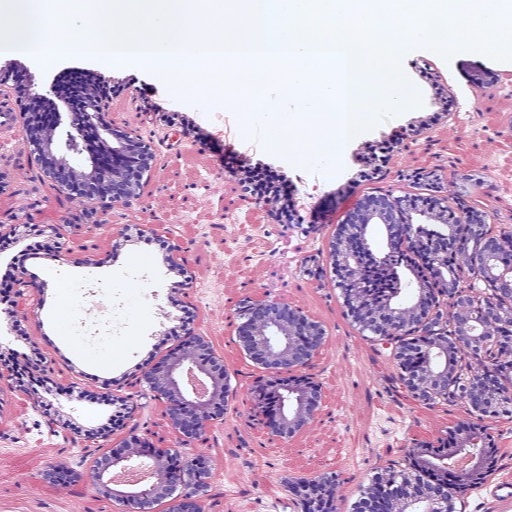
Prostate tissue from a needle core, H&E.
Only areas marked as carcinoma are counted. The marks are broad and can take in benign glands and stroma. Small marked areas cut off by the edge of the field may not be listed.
Adenocarcinoma of the prostate, Gleason pattern 3 in about 50% of the tissue.